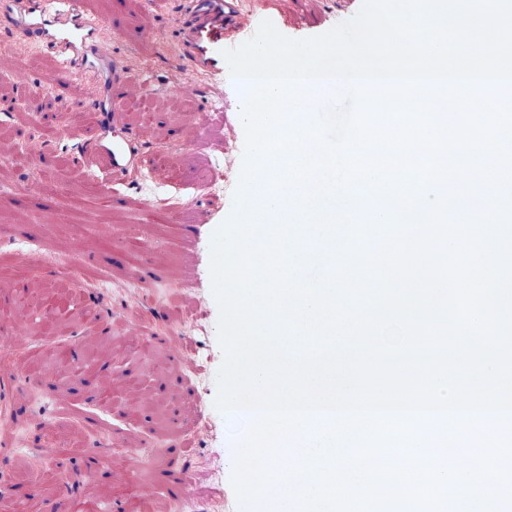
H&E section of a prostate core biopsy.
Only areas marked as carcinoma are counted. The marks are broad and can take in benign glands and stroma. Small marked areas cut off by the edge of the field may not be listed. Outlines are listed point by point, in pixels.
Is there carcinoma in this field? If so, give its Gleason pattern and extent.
No carcinoma. Benign prostate.